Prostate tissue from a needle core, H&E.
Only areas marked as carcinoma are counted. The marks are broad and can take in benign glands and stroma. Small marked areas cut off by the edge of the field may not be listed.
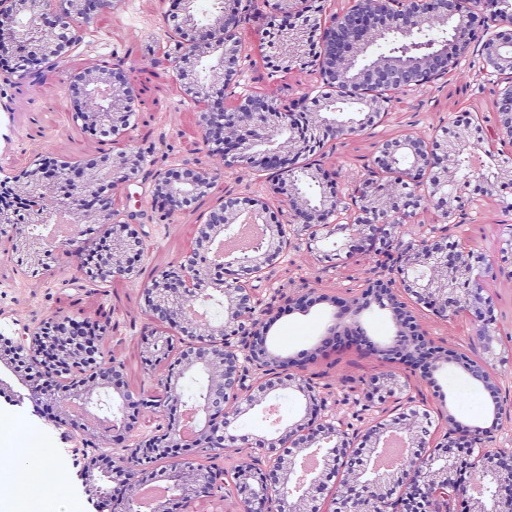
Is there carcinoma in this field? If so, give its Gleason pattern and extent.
Yes: prostatic adenocarcinoma, Gleason pattern 3.
Pattern 3 in nearly all of the tissue.